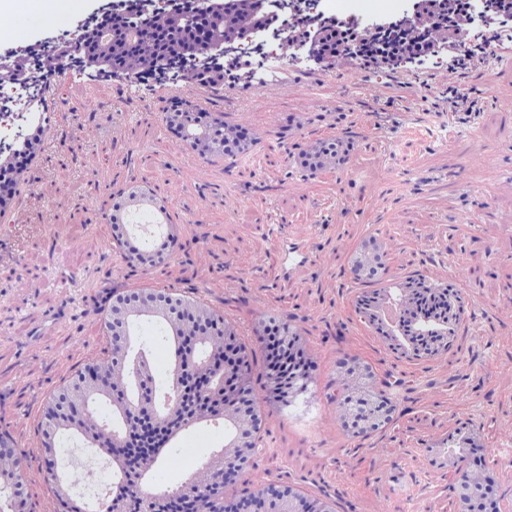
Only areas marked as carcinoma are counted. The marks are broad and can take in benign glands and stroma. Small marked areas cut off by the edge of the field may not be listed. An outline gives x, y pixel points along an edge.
H&E section of a prostate core biopsy.
Diagnosis: prostatic adenocarcinoma
Gleason pattern 4: about 60% of the tissue
No cribriform glands.
Pattern 4:
(105, 190) (123, 324) (103, 355) (54, 377) (27, 417) (0, 418) (0, 511) (336, 511) (334, 480) (370, 444) (415, 447) (411, 372) (471, 345) (458, 297) (397, 282) (381, 239) (351, 233) (341, 249) (352, 317) (315, 345) (277, 307) (177, 281) (188, 213) (159, 183)
(0, 222) (42, 168) (70, 97) (94, 79) (140, 91) (221, 171) (237, 165) (247, 138) (275, 164) (338, 167) (356, 144) (343, 109) (371, 141) (390, 139) (404, 126) (407, 90) (437, 124) (488, 119) (497, 103) (458, 53) (488, 48) (511, 63) (511, 0) (366, 22) (299, 0) (158, 1) (85, 24) (0, 69)
(417, 477) (409, 469) (402, 469) (392, 475) (376, 490) (367, 493) (346, 511) (395, 511) (416, 492) (418, 486)
(459, 425) (448, 444) (432, 460) (427, 473) (428, 487) (449, 497) (456, 511) (511, 511) (511, 498) (491, 495) (468, 427)